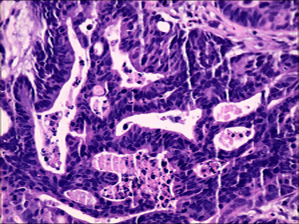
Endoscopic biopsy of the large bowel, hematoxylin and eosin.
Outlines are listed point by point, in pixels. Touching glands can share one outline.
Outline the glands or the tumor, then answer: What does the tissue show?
Tumor epithelium:
(42, 1) (37, 92) (21, 73) (0, 80) (0, 223) (298, 223) (297, 55) (193, 28) (187, 0)
(215, 0) (224, 14) (243, 26) (249, 21) (255, 28) (298, 27) (298, 0)
Adenocarcinoma.